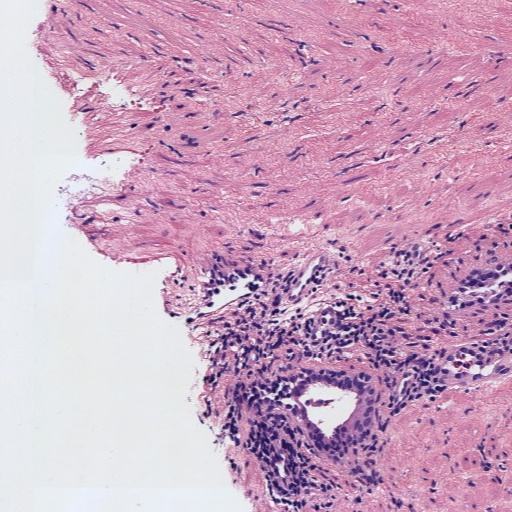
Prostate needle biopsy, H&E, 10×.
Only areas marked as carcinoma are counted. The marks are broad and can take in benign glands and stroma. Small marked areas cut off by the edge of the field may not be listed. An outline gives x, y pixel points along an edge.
No carcinoma. Benign prostate.